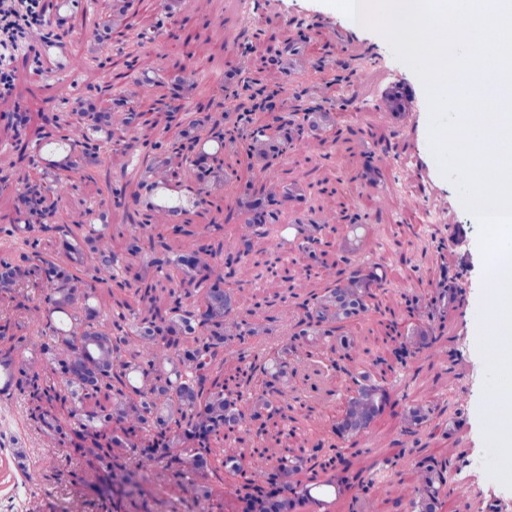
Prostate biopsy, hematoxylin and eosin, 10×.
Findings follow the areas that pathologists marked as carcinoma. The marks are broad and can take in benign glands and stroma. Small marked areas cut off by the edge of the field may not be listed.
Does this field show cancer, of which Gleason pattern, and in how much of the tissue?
Yes: prostatic adenocarcinoma, Gleason pattern 4.
Pattern 4 in about 90% of the tissue.